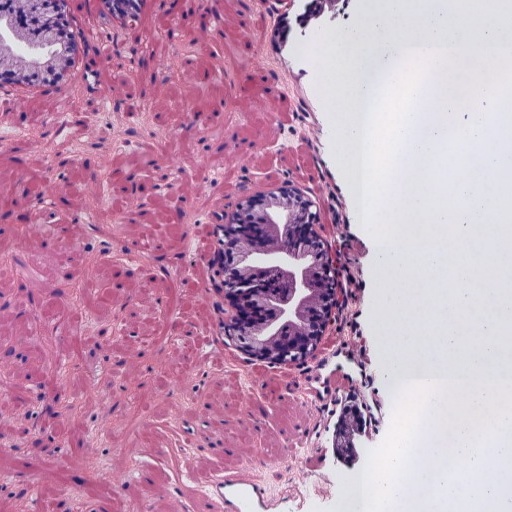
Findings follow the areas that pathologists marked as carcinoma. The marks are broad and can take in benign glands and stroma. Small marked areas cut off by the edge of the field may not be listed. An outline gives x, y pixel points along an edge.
Prostate needle biopsy, H&E, 10×.
No carcinoma. Benign prostate.